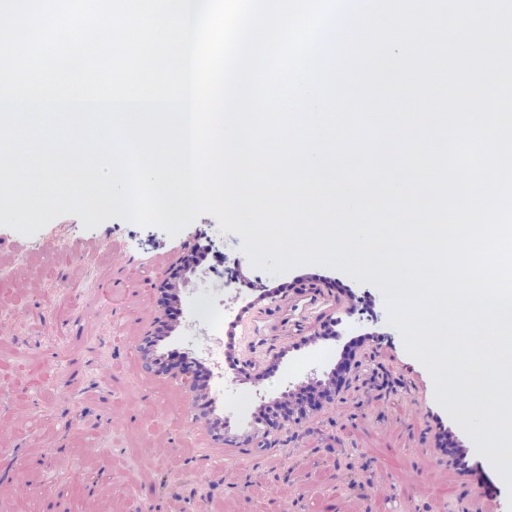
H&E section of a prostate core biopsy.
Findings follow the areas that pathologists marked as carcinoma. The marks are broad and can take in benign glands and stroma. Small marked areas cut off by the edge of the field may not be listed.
No carcinoma. Benign prostate.